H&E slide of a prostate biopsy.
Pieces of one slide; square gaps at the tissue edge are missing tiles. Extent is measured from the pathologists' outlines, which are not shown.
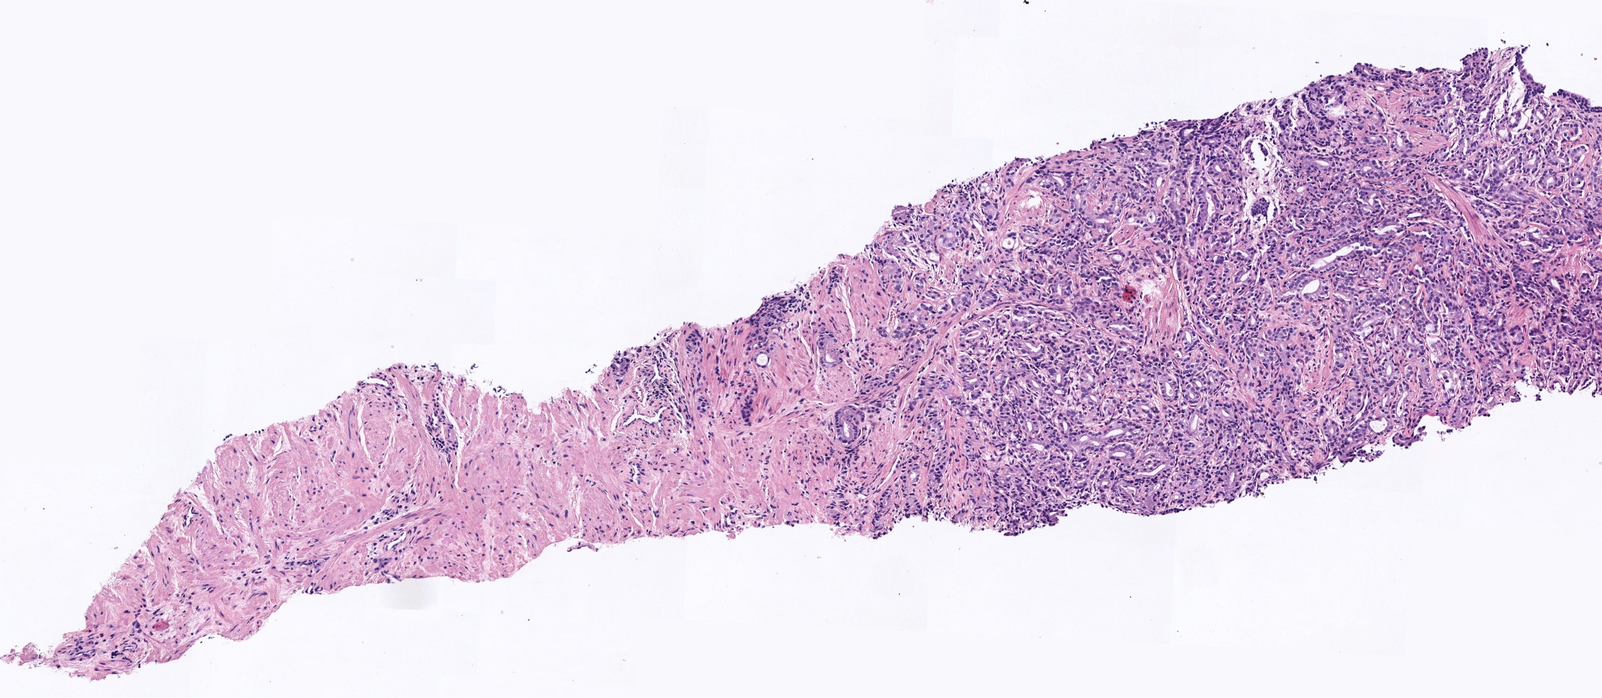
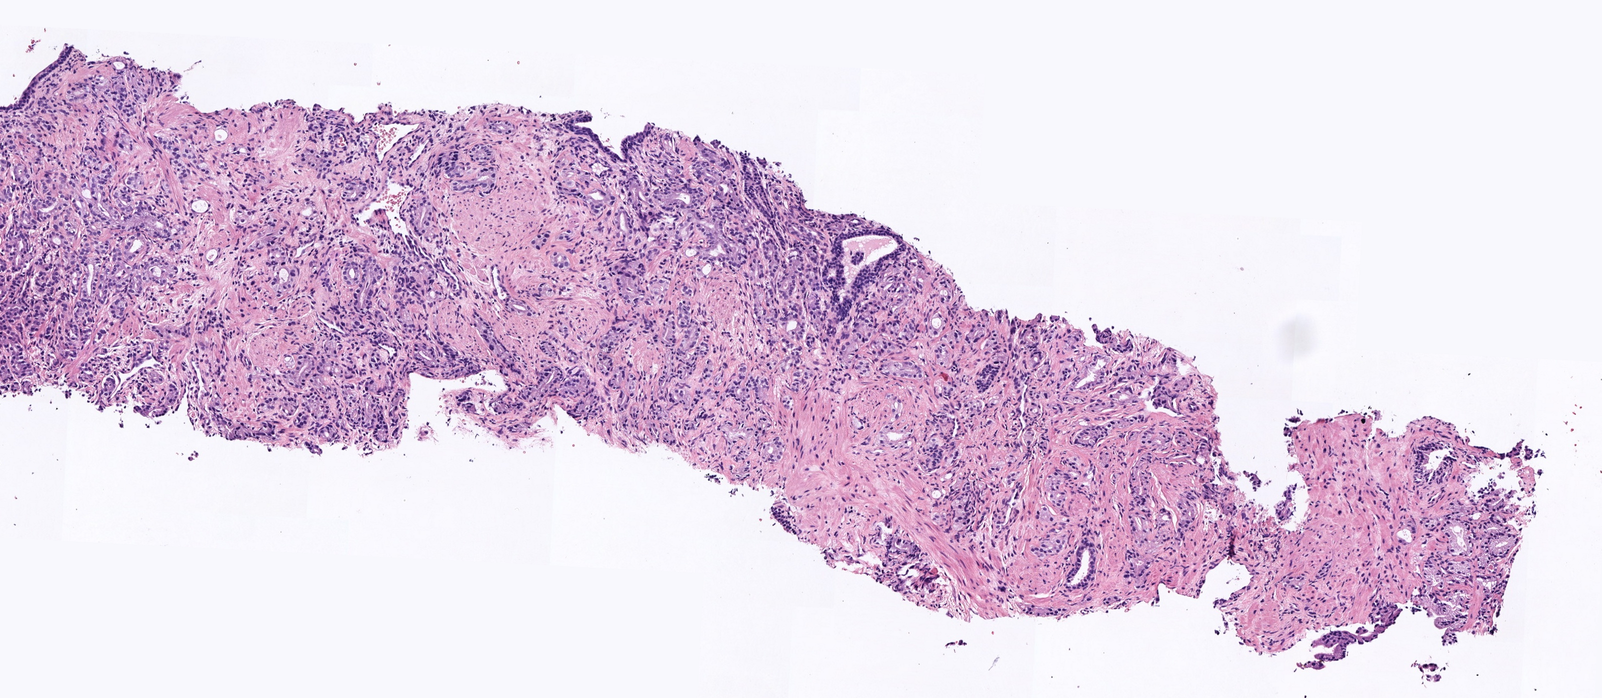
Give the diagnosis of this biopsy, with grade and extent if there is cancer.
Adenocarcinoma of the prostate, Gleason score 4+4=8, grade group 4.
Carcinoma involves about 40% of the tissue.